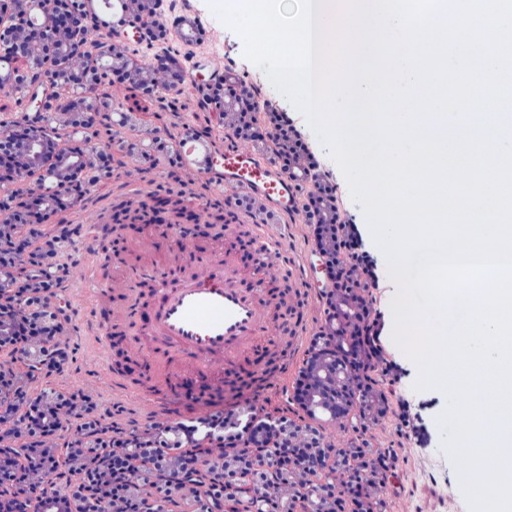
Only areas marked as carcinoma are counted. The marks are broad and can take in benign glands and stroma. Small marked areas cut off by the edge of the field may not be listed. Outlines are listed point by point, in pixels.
Prostate biopsy, hematoxylin and eosin, 10×.
Diagnosis: adenocarcinoma of the prostate
Gleason pattern 4: about 90% of the tissue
No cribriform glands.
Pattern 4:
(0, 0) (0, 511) (465, 511) (432, 457) (442, 400) (405, 394) (315, 254) (315, 172) (192, 131) (122, 6)